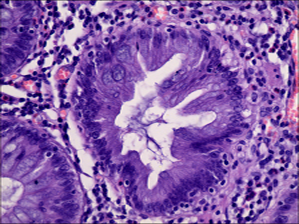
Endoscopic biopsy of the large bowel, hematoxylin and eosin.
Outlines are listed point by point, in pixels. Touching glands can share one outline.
Epithelium:
(36, 0) (0, 0) (0, 76) (15, 71) (29, 53) (32, 29) (42, 18)
(0, 115) (0, 223) (70, 223) (78, 207) (65, 159) (29, 124)
(183, 23) (129, 26) (89, 53) (72, 93) (127, 203) (149, 216) (174, 212) (220, 180) (222, 140) (240, 133) (236, 73) (221, 65) (207, 31)
(298, 189) (294, 190) (281, 205) (274, 223) (298, 223)
Diagnosis: serrated adenoma.